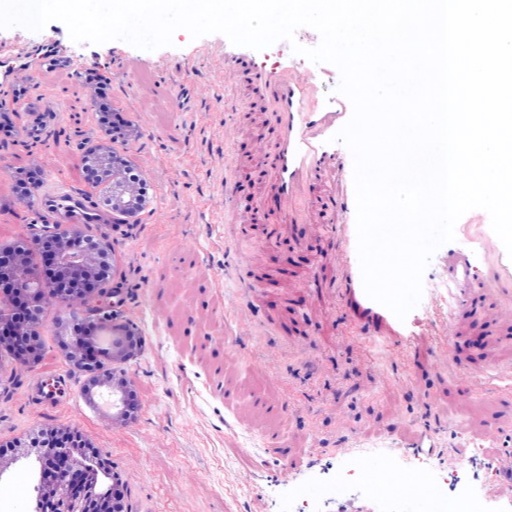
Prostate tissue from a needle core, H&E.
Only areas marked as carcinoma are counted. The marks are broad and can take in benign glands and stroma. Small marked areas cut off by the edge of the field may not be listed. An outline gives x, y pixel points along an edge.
Diagnosis: adenocarcinoma of the prostate
Gleason pattern 4: about 10% of the tissue
Gleason pattern 3: about 10% of the tissue
Cribriform pattern: absent.
Pattern 4:
(56, 51) (12, 74) (6, 102) (27, 133) (32, 150) (9, 169) (21, 223) (0, 250) (0, 289) (8, 300) (8, 308) (0, 312) (0, 408) (6, 370) (35, 371) (45, 366) (48, 356) (44, 332) (49, 293) (38, 273) (35, 254) (47, 233) (26, 225) (22, 215) (41, 201) (66, 192) (99, 189) (126, 154) (147, 140) (143, 129) (111, 107) (112, 80) (106, 70) (75, 64)
Pattern 3:
(124, 162) (99, 192) (99, 203) (106, 215) (103, 227) (93, 230) (82, 222) (64, 225) (47, 235) (40, 257) (55, 299) (56, 351) (82, 377) (83, 395) (93, 424) (131, 429) (143, 418) (143, 402) (129, 369) (145, 350) (144, 330) (125, 312) (97, 305) (90, 295) (95, 288) (106, 284) (114, 272) (109, 226) (120, 218) (143, 217) (157, 207) (157, 192) (138, 168)